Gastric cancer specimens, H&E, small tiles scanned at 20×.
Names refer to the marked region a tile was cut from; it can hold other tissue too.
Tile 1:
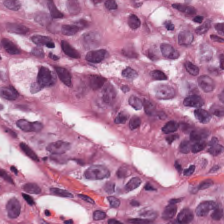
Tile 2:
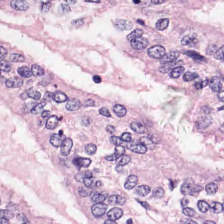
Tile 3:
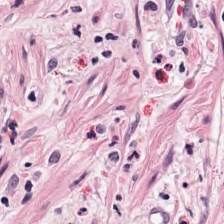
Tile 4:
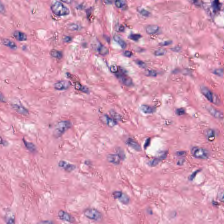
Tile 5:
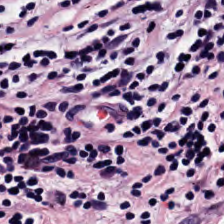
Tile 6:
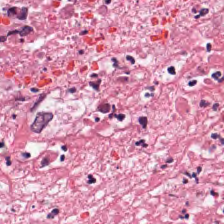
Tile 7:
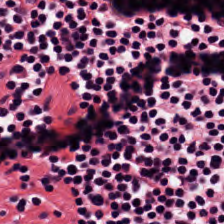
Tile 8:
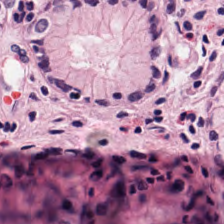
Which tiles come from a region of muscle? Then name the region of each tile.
Tile 4.
Tile 1: tumor epithelium.
Tile 2: tumor epithelium.
Tile 3: stroma.
Tile 4: muscle.
Tile 5: lymphocyte aggregate.
Tile 6: debris.
Tile 7: lymphocyte aggregate.
Tile 8: normal mucosa.